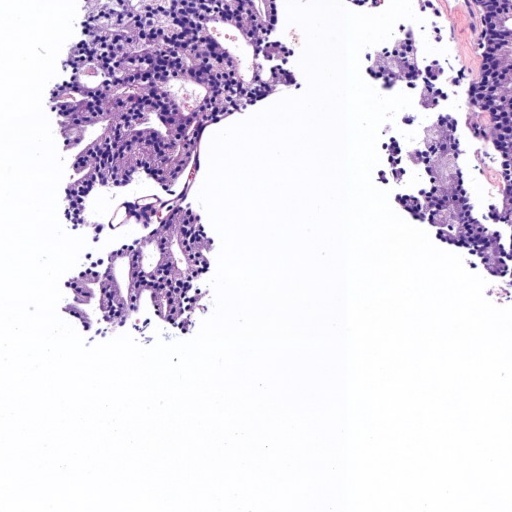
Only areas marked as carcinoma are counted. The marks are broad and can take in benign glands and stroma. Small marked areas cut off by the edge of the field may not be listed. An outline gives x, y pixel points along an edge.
H&E section of a prostate core biopsy.
Prostatic adenocarcinoma, Gleason pattern 4 in about 35% of the tissue.
Cribriform glands are present.
Pattern 4:
(271, 0) (92, 0) (62, 142) (111, 119) (111, 168) (144, 166) (171, 177) (200, 129) (251, 97) (273, 28)